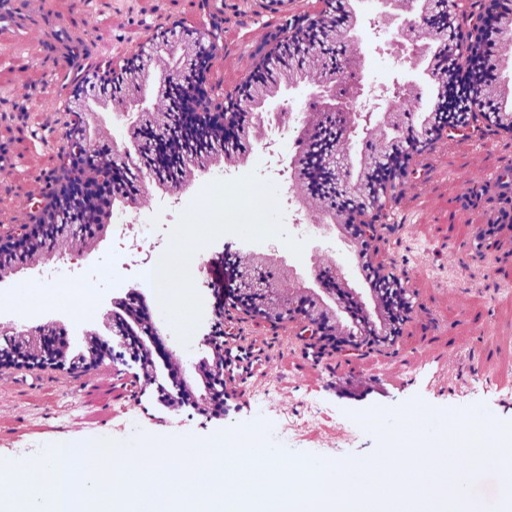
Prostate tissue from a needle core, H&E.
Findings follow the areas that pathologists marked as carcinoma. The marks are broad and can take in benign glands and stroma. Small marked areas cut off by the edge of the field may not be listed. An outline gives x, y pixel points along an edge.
Benign prostatic tissue; no carcinoma.